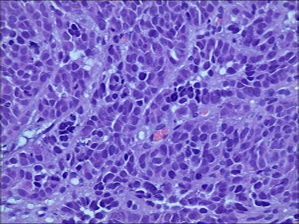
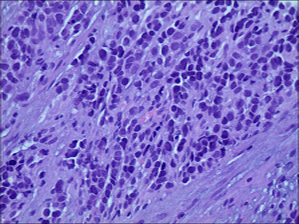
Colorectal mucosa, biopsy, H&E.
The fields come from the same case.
The findings are those of adenocarcinoma.